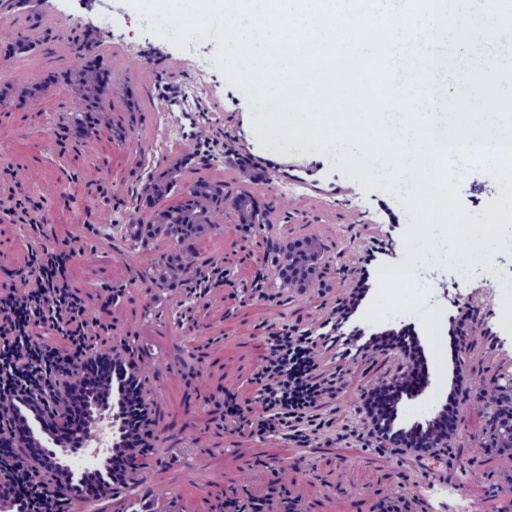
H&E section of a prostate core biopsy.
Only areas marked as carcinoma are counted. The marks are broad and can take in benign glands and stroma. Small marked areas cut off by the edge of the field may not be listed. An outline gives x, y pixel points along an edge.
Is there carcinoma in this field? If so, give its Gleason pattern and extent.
Yes: adenocarcinoma, Gleason pattern 5.
Pattern 5 in under 5% of the tissue.
Pattern 5:
(106, 55) (98, 55) (78, 71) (73, 72) (62, 69) (46, 75) (39, 84) (25, 89) (15, 99) (14, 96) (17, 89) (24, 83) (21, 79) (12, 85) (6, 86) (0, 92) (0, 107) (10, 108) (12, 106) (13, 114) (24, 112) (41, 98) (47, 95) (54, 95) (65, 88) (75, 101) (79, 101) (81, 109) (77, 112) (76, 127) (64, 120) (53, 124) (52, 134) (58, 148) (55, 153) (55, 164) (68, 163) (72, 158) (72, 142) (79, 140) (83, 145) (88, 145) (92, 139) (94, 140) (101, 132) (101, 126) (106, 122) (103, 119) (103, 112) (109, 98) (108, 88) (115, 74) (106, 71) (104, 68) (109, 60)